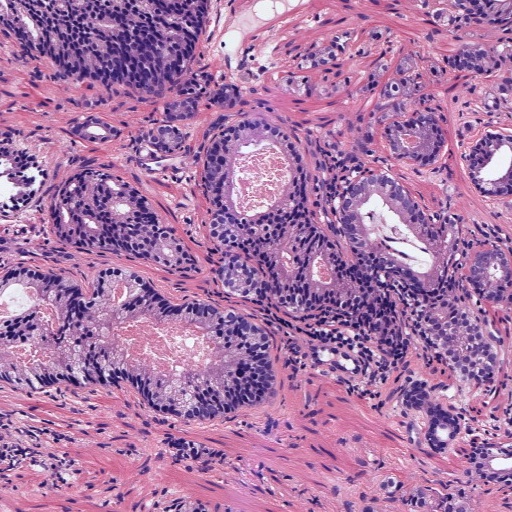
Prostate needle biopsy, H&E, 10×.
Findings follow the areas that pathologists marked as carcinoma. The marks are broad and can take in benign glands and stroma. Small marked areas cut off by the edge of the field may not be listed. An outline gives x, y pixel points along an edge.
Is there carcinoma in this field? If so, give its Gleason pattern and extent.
Yes: adenocarcinoma, Gleason pattern 4.
Pattern 4 in about 10% of the tissue.
No cribriform glands.
Pattern 4:
0,0 0,30 75,87 150,101 199,76 217,21 217,0
61,177 46,197 45,221 52,237 64,245 107,258 142,262 151,255 162,227 135,181 113,170 101,169 77,170